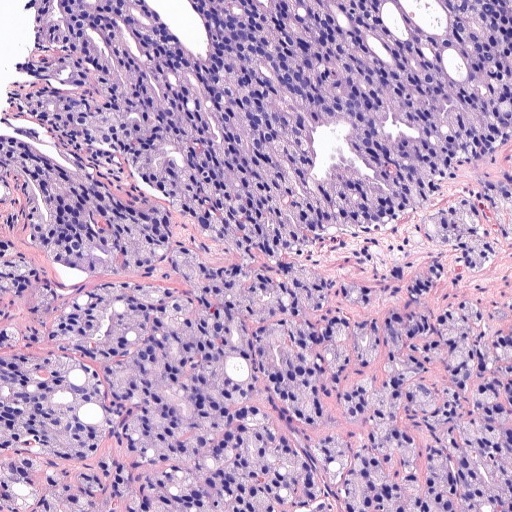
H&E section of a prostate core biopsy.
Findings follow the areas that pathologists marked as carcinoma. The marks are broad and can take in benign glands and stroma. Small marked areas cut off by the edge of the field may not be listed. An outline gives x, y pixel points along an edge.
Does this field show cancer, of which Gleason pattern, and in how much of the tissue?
Yes: adenocarcinoma, Gleason pattern 4.
Pattern 4 in about 80% of the tissue.
Cribriform glands are present.
Pattern 4:
(0, 148) (36, 214) (0, 233) (0, 511) (509, 511) (388, 404) (367, 313)
(36, 30) (97, 88) (88, 151) (258, 265) (394, 223) (511, 142) (511, 0) (422, 0) (441, 30) (406, 0) (184, 0) (202, 49) (154, 0) (46, 0)